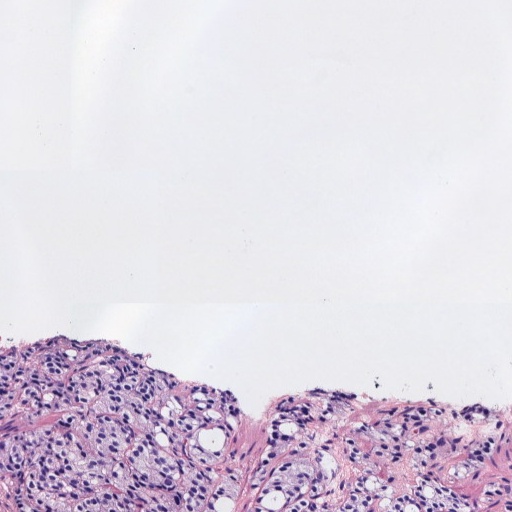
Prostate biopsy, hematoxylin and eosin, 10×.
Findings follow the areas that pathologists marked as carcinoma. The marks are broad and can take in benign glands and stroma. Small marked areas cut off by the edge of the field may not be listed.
Diagnosis: prostatic adenocarcinoma
Gleason pattern 4: about 90% of the tissue
No cribriform glands.